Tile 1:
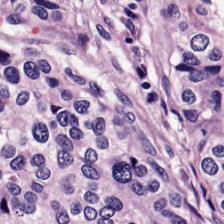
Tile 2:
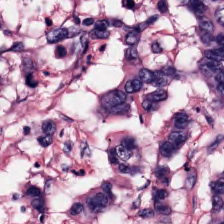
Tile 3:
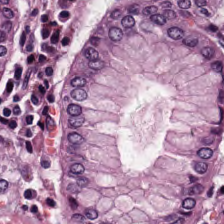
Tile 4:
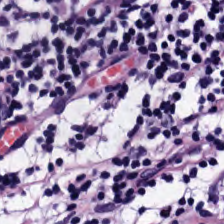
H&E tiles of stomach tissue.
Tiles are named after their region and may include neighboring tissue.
Tile 1: tumor epithelium.
Tile 2: tumor epithelium.
Tile 3: normal gastric mucosa.
Tile 4: lymphocyte aggregate.